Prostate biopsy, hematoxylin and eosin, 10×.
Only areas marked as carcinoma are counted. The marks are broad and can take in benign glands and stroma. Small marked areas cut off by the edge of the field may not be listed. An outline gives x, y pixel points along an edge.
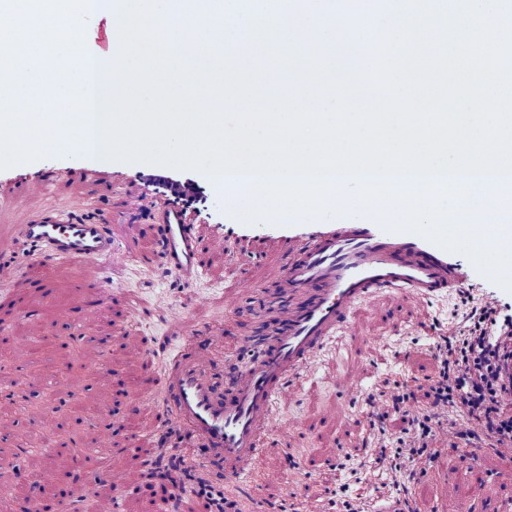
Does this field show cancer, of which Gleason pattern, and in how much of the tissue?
No carcinoma. Benign prostate.